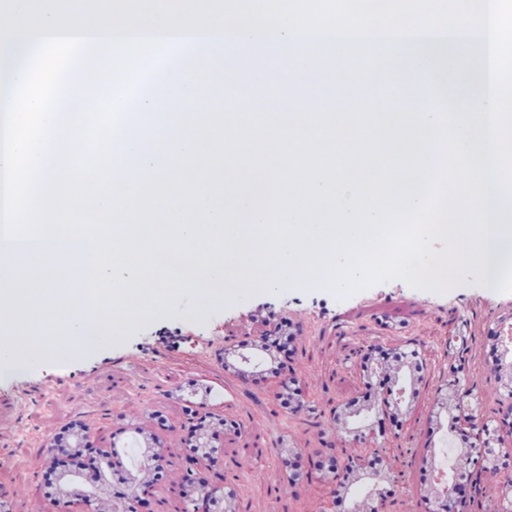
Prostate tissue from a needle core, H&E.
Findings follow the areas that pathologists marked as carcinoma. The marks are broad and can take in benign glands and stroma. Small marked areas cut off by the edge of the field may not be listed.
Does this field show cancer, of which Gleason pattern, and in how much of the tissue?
Yes: prostatic adenocarcinoma, Gleason pattern 4.
Pattern 4 in about 65% of the tissue.
Cribriform pattern: absent.